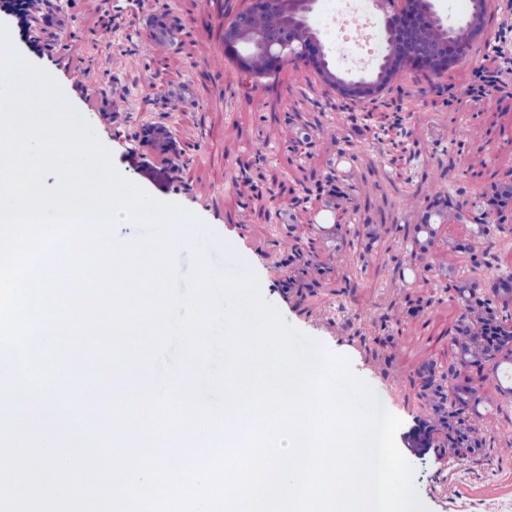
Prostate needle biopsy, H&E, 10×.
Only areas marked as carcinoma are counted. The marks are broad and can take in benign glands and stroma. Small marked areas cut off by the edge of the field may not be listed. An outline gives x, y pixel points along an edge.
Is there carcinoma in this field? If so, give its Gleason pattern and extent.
Yes: prostatic adenocarcinoma, Gleason pattern 4.
Pattern 4 in about 80% of the tissue.
Pattern 4:
83,0 221,209 276,264 332,279 415,375 456,472 511,503 511,0 466,0 463,22 366,0 329,18 338,51 321,0